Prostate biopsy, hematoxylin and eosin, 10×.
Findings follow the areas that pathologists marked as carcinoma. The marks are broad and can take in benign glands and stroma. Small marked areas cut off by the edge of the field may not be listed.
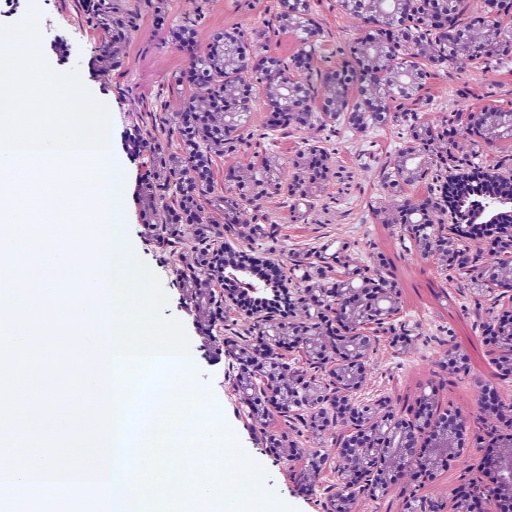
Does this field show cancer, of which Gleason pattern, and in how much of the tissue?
Yes: adenocarcinoma, Gleason pattern 4.
Pattern 4 in about 20% of the tissue.
Cribriform pattern: absent.